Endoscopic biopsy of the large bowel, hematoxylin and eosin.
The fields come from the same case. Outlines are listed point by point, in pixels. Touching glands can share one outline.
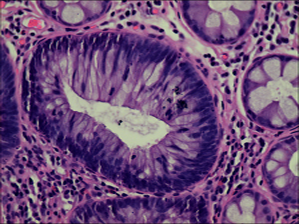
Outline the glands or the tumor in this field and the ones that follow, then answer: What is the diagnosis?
Epithelium in the picture above:
(0, 46) (0, 162) (4, 163) (13, 157) (19, 144) (16, 124) (19, 117) (12, 97) (14, 72)
(42, 41) (23, 73) (23, 103) (52, 145) (138, 193) (182, 191) (207, 174) (218, 124) (189, 62) (134, 26)
(40, 0) (41, 6) (49, 15) (66, 25) (81, 25) (104, 14) (110, 7) (110, 0)
(71, 223) (210, 223) (207, 202) (200, 196) (175, 200) (119, 196) (78, 206)
(181, 0) (188, 26) (212, 43) (236, 41) (250, 26) (255, 0)
(222, 216) (222, 223) (272, 223) (273, 220) (268, 200) (259, 193) (244, 189) (234, 193)
(257, 57) (242, 80) (247, 116) (263, 128) (286, 129) (298, 125) (298, 57)
(294, 136) (271, 148) (264, 160) (264, 175) (270, 190) (287, 205) (298, 208) (298, 136)
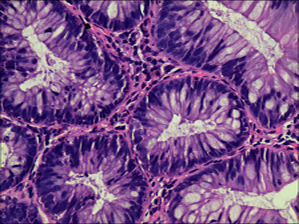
Epithelium in the picture above:
(0, 0) (0, 113) (39, 123) (89, 125) (107, 118) (127, 91) (121, 61) (61, 0)
(1, 118) (0, 190) (18, 183) (28, 173) (35, 154) (36, 140) (27, 128)
(0, 197) (0, 223) (40, 223) (40, 216) (30, 206) (29, 201) (8, 196)
(122, 135) (81, 135) (45, 150) (35, 183) (37, 200) (51, 223) (138, 219) (146, 181) (135, 170)
(72, 0) (89, 23) (116, 31) (139, 24) (148, 10) (148, 0)
(231, 89) (195, 76) (152, 86) (130, 119) (131, 141) (142, 163) (158, 175) (172, 177) (234, 153) (247, 138) (249, 125)
(162, 0) (157, 58) (182, 60) (234, 84) (262, 124) (276, 127) (298, 113) (298, 0)
(298, 151) (247, 150) (200, 168) (173, 190) (171, 222) (298, 223)
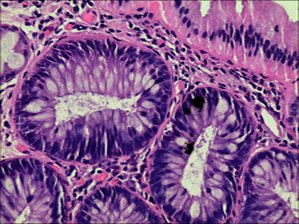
Epithelium in the picture above:
(0, 24) (0, 81) (8, 81) (26, 63) (31, 50) (21, 29)
(57, 173) (34, 158) (0, 161) (0, 223) (62, 223) (67, 211) (66, 192)
(164, 60) (108, 40) (52, 46) (25, 76) (14, 122) (32, 148) (53, 159) (131, 155) (154, 135) (168, 106)
(76, 215) (76, 223) (163, 223) (142, 200) (120, 187) (92, 193)
(219, 89) (184, 95) (151, 155) (150, 195) (171, 223) (220, 223) (234, 205) (255, 134) (243, 104)
(169, 1) (171, 14) (200, 42) (238, 46) (248, 55) (261, 49) (298, 66) (296, 0)
(298, 154) (271, 148) (255, 156) (243, 182) (246, 198) (239, 223) (298, 223)
Low-grade intraepithelial neoplasia.